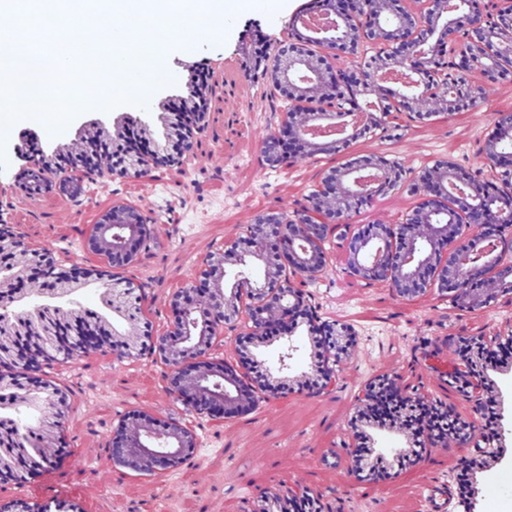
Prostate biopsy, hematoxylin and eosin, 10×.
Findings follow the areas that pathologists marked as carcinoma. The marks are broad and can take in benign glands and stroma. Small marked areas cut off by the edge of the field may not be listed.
Adenocarcinoma of the prostate, Gleason pattern 3 in about 45% of the tissue.